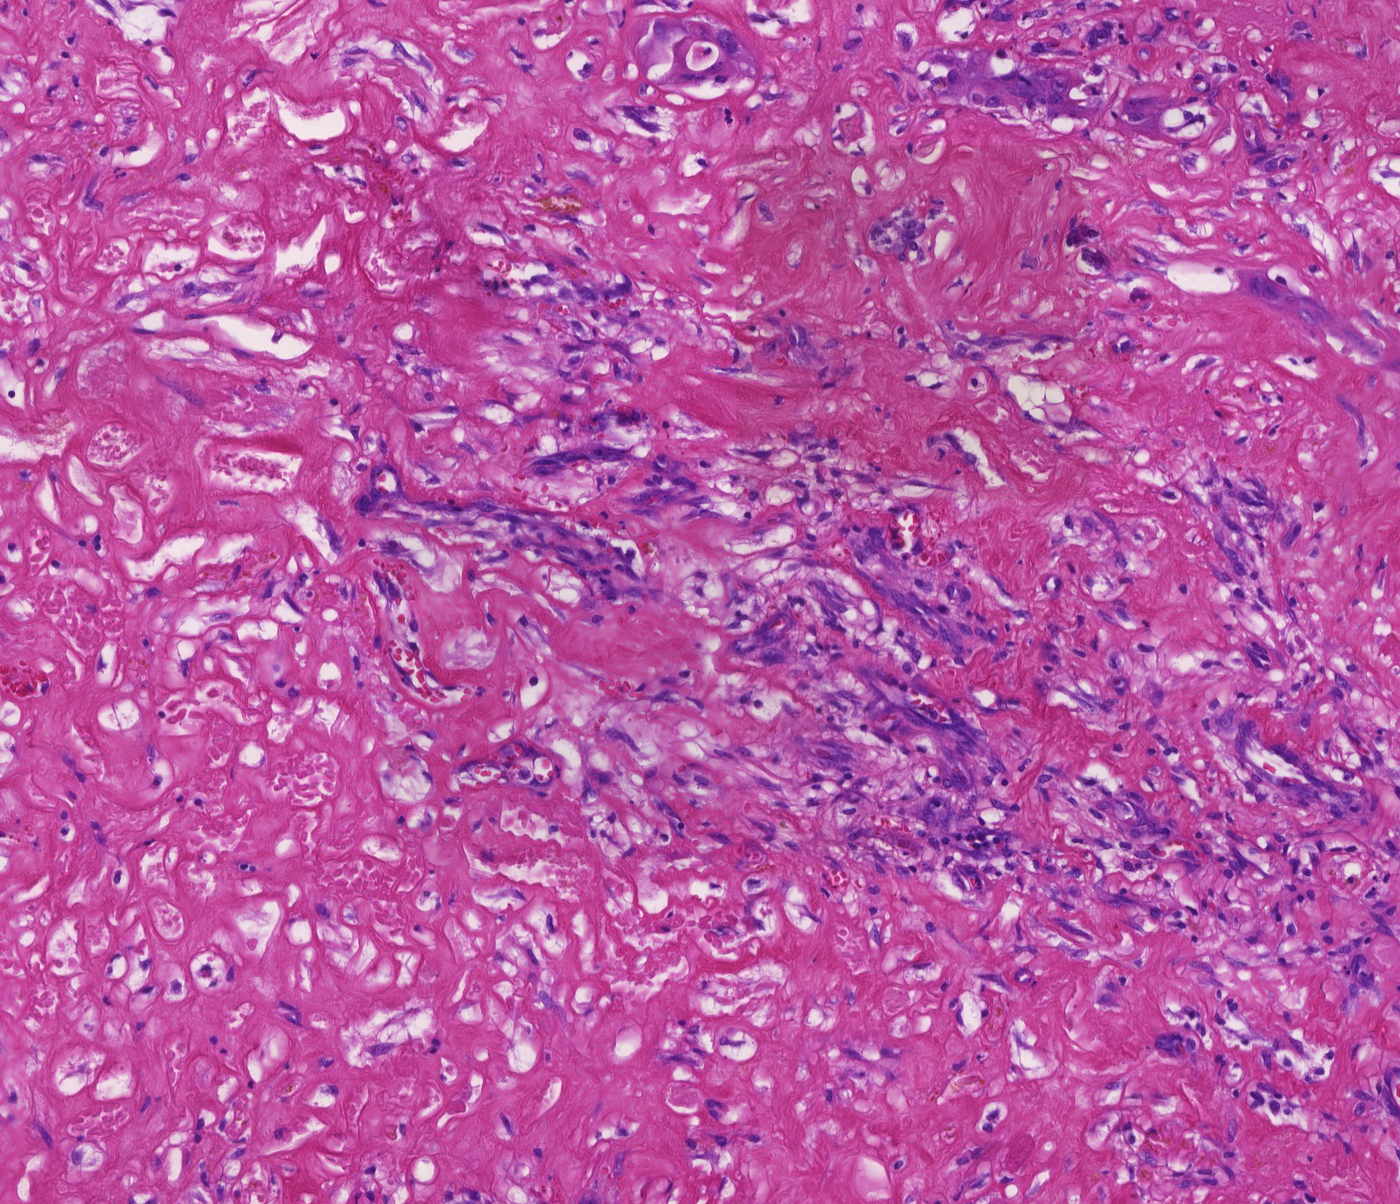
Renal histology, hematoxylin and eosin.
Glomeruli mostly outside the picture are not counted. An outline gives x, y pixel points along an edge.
No glomeruli in this field.